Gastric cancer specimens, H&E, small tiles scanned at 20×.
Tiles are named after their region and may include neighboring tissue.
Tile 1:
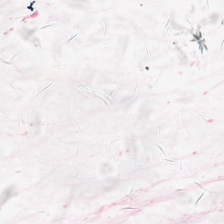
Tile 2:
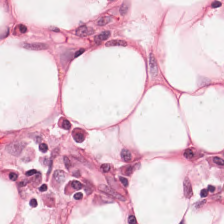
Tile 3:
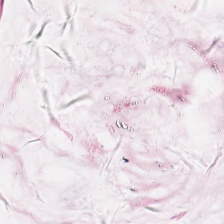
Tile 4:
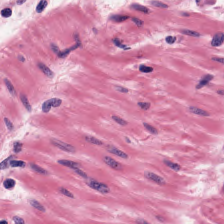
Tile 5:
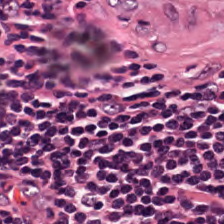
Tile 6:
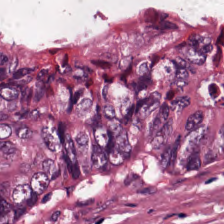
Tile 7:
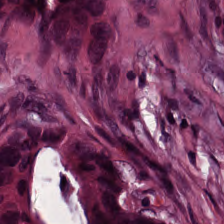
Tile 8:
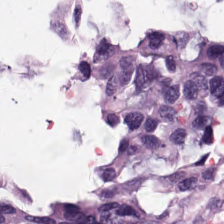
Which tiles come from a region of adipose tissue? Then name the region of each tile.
Tile 2.
Tile 1: mucin.
Tile 2: adipose tissue.
Tile 3: mucin.
Tile 4: smooth muscle.
Tile 5: lymphocyte aggregate.
Tile 6: tumor epithelium.
Tile 7: tumor epithelium.
Tile 8: tumor epithelium.